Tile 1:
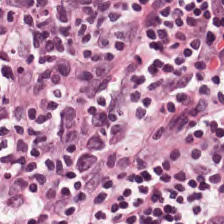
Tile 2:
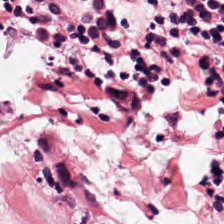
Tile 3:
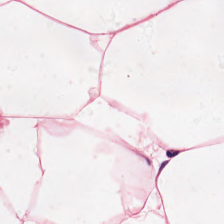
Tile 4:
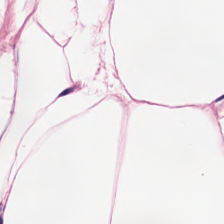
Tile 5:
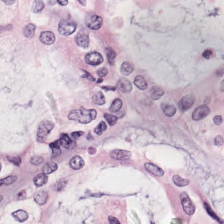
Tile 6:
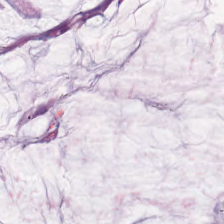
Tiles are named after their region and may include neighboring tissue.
H&E tiles of stomach tissue.
Tile 1: lymphocyte aggregate.
Tile 2: debris.
Tile 3: adipose tissue.
Tile 4: adipose tissue.
Tile 5: tumor epithelium.
Tile 6: mucus.